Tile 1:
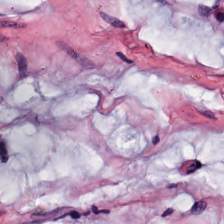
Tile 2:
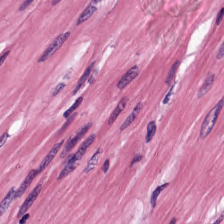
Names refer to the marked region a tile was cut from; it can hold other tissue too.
Gastric cancer specimens, H&E, small tiles scanned at 20×.
Tile 1: mucin.
Tile 2: smooth muscle.